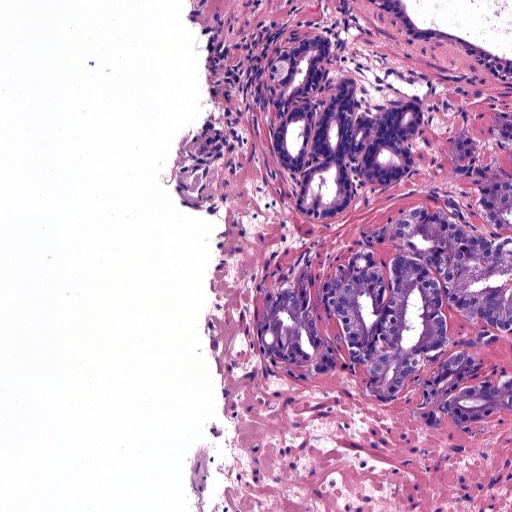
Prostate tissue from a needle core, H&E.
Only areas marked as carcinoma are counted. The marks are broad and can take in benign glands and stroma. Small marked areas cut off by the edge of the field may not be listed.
Diagnosis: prostatic adenocarcinoma
Gleason pattern 4: about 20% of the tissue
Gleason pattern 3: under 5% of the tissue
Cribriform pattern: absent.